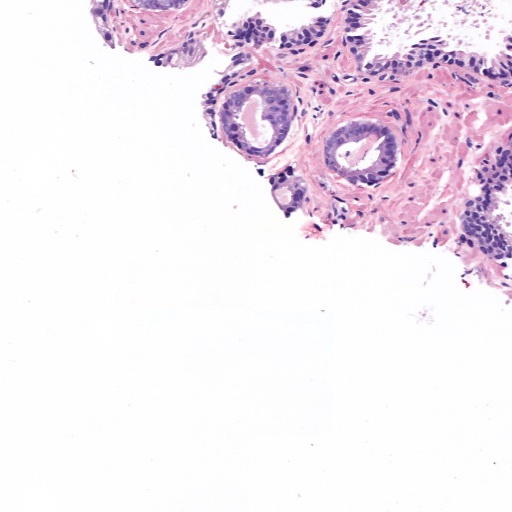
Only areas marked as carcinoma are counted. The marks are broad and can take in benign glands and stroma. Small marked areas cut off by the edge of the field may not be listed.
Prostate biopsy, hematoxylin and eosin, 10×.
Prostatic adenocarcinoma, Gleason pattern 3 in about 15% of the tissue.